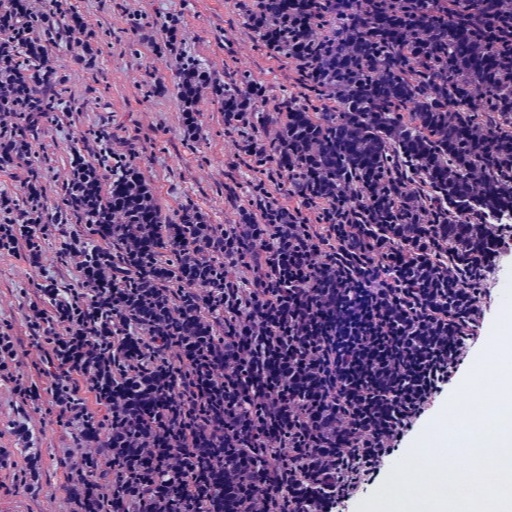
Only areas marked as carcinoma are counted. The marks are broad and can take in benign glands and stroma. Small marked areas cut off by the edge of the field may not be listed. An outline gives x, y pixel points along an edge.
Prostate tissue from a needle core, H&E.
Adenocarcinoma, Gleason pattern 5 in nearly all of the tissue.
Pattern 5:
0,0 0,511 351,511 511,260 511,0